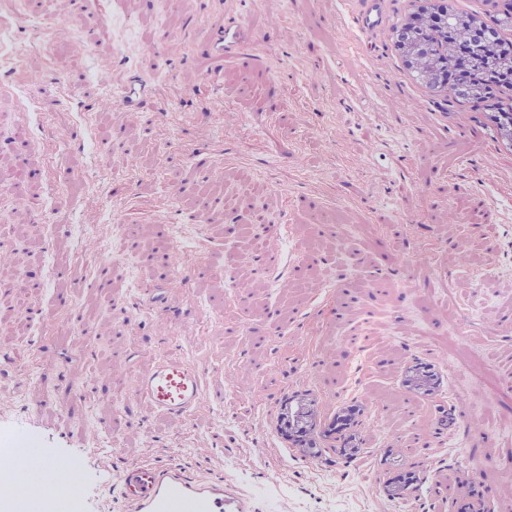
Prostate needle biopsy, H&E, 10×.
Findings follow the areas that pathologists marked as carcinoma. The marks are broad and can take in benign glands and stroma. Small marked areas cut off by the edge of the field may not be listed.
Prostatic adenocarcinoma, Gleason pattern 4 in about 10% of the tissue.
No cribriform glands.